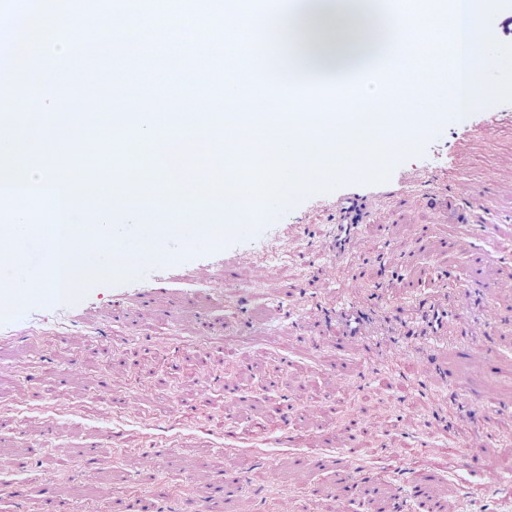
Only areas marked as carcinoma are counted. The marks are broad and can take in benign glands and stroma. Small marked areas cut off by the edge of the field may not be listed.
Prostate tissue from a needle core, H&E.
No carcinoma. Benign prostate.